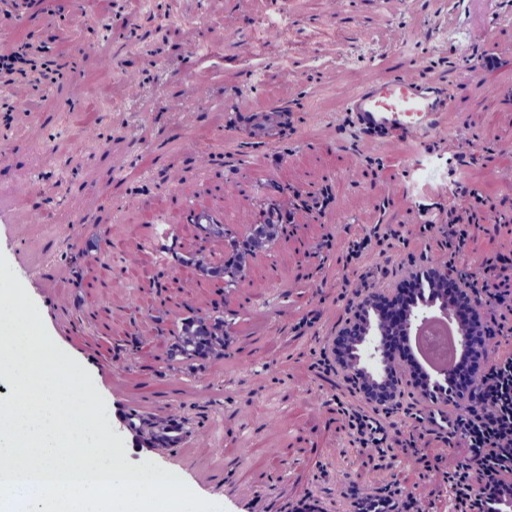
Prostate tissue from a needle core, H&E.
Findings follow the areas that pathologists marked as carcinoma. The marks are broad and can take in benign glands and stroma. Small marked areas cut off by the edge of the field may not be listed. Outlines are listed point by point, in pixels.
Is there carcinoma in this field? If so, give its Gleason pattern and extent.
Yes: adenocarcinoma of the prostate, Gleason pattern 5.
Pattern 5 in under 5% of the tissue.
Pattern 5:
(289, 211) (281, 202) (275, 202) (266, 208) (258, 217) (253, 234) (242, 247) (235, 240) (232, 230) (221, 216) (213, 211) (202, 210) (193, 213) (191, 217) (193, 232) (199, 236) (209, 236) (219, 240) (227, 251) (228, 258) (222, 264) (213, 265) (201, 259) (197, 253) (179, 242) (160, 242) (152, 247) (152, 251) (176, 273) (185, 276) (228, 279) (238, 284) (235, 288) (246, 274) (253, 255) (277, 247) (282, 240) (290, 220)